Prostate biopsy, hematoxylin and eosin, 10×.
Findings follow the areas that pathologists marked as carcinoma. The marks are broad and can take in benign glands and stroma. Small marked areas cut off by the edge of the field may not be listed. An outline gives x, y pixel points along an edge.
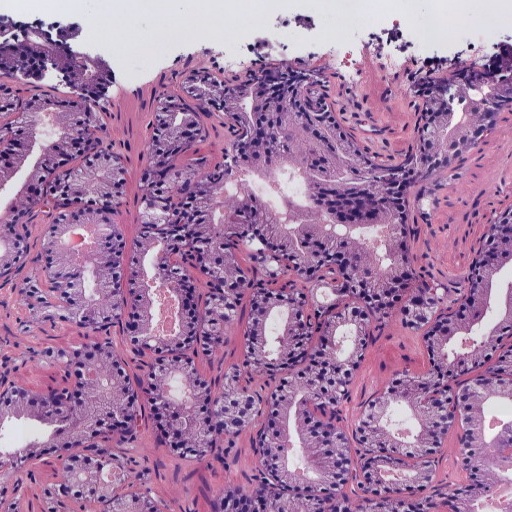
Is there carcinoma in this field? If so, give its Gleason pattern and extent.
Yes: adenocarcinoma of the prostate, Gleason pattern 4.
Pattern 4 in about 90% of the tissue.
Pattern 4:
511,51 400,70 404,155 329,59 189,66 118,102 0,81 0,511 511,511 489,411 511,404 511,201 458,269 420,260 451,172 511,120